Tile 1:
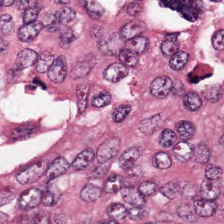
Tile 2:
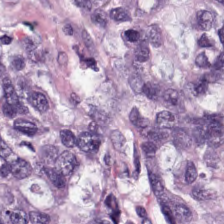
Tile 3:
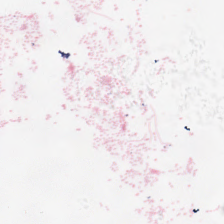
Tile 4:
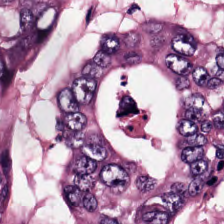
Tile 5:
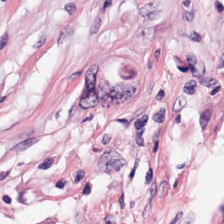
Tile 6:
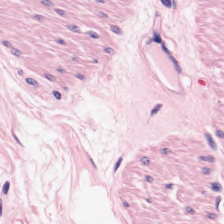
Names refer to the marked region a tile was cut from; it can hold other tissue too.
H&E tiles of stomach tissue.
Tile 1: tumor epithelium.
Tile 2: tumor epithelium.
Tile 3: mucus.
Tile 4: tumor epithelium.
Tile 5: stroma.
Tile 6: muscle.